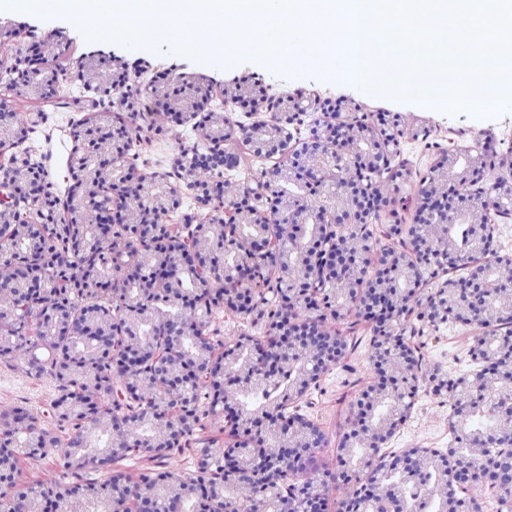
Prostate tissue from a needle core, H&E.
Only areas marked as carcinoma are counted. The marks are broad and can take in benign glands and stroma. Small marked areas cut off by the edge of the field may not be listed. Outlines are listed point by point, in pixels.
Diagnosis: prostatic adenocarcinoma
Gleason pattern 4: about 85% of the tissue
Cribriform pattern: absent.
Pattern 4:
0,466 0,511 511,511 511,118 295,102 252,74 223,141 211,350 148,407
0,15 0,408 99,363 127,301 170,265 182,217 166,181 200,99 180,65 81,48